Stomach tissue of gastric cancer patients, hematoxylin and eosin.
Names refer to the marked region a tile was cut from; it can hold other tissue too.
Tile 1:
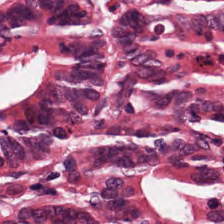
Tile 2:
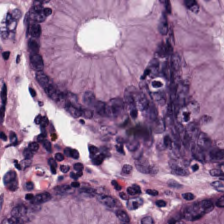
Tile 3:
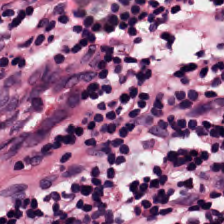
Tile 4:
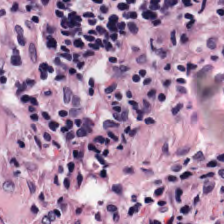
Tile 1: tumor epithelium.
Tile 2: normal mucosa.
Tile 3: lymphocyte aggregate.
Tile 4: lymphocyte aggregate.